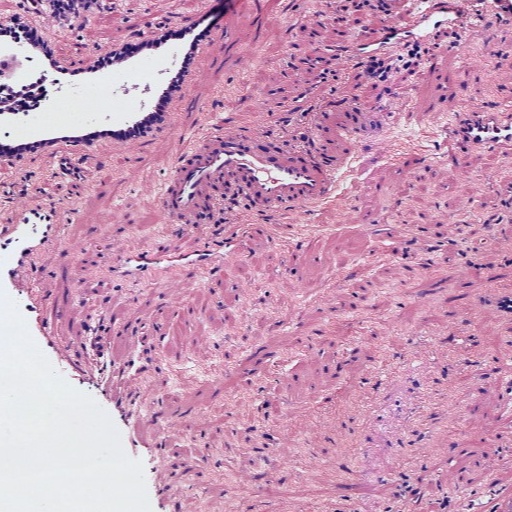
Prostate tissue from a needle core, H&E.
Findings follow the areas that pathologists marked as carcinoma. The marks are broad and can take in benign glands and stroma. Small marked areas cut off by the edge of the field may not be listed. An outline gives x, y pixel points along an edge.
Benign prostatic tissue; no carcinoma.